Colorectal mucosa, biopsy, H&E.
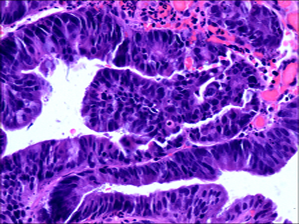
Impression: high-grade dysplasia (intraepithelial neoplasia).